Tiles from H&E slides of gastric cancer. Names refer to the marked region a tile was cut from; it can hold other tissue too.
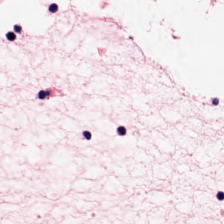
Tissue class: mucus.
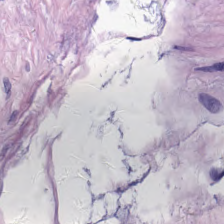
Tissue class: mucus.